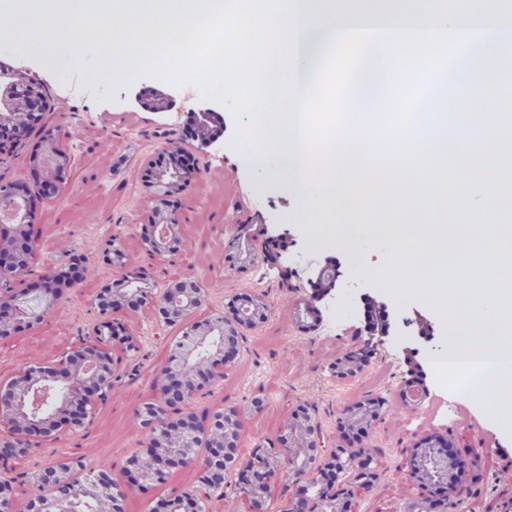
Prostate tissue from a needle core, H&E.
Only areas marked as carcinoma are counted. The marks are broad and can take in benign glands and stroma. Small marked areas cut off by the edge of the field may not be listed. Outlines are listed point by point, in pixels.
Diagnosis: prostatic adenocarcinoma
Gleason pattern 3: about 50% of the tissue
Pattern 3:
6,384 0,402 0,511 128,511 125,488 91,471 87,459 44,467 31,477 15,475 54,438 72,440 94,428 95,406 118,386 125,360 139,357 143,345 136,329 151,305 163,328 184,331 152,387 153,405 139,405 132,414 136,436 123,469 136,491 154,495 146,511 353,511 388,465 386,454 367,447 387,400 345,400 334,413 326,449 319,421 305,404 318,391 352,382 384,359 378,342 333,354 252,448 244,445 248,431 278,403 276,392 222,405 205,421 194,414 192,406 240,362 243,333 274,316 267,297 249,288 231,291 206,313 207,293 190,281 162,291 133,278 118,281 92,301 65,354 23,368
186,147 171,143 138,169 135,188 145,194 147,207 133,237 119,239 111,235 92,259 87,260 84,252 73,252 50,274 35,274 38,211 45,202 60,196 72,179 76,163 74,133 69,127 49,126 34,135 24,174 0,184 0,356 44,328 91,281 128,270 128,261 136,252 146,262 174,262 180,258 185,243 177,229 178,214 202,176 199,162
460,442 435,430 409,440 404,449 404,465 414,492 396,509 378,507 371,511 442,511 467,482 466,453